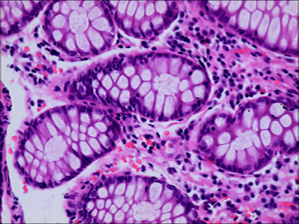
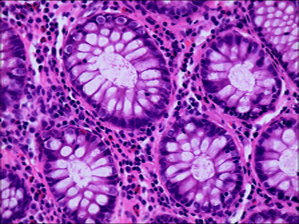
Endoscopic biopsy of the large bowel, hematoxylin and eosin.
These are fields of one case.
Findings: bland colorectal crypts without dysplasia.